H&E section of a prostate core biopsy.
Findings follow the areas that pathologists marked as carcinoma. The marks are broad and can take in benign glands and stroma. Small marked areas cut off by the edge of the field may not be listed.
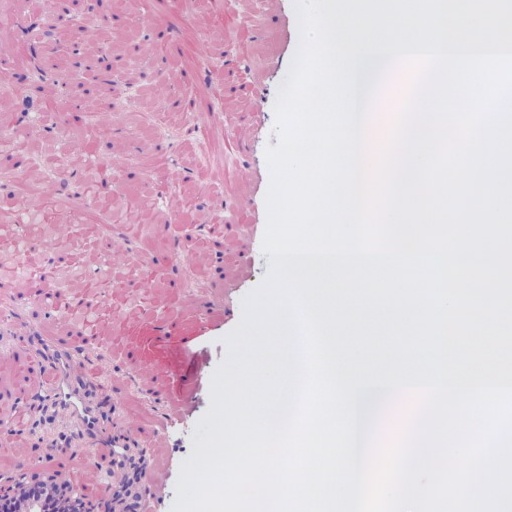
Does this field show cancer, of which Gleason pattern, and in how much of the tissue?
No carcinoma. Benign prostate.